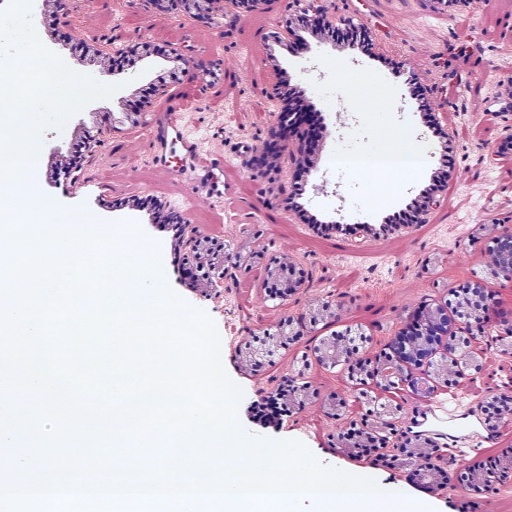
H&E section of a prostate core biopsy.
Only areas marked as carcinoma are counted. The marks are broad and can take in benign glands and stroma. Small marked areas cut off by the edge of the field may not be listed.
Diagnosis: adenocarcinoma
Gleason pattern 4: about 20% of the tissue